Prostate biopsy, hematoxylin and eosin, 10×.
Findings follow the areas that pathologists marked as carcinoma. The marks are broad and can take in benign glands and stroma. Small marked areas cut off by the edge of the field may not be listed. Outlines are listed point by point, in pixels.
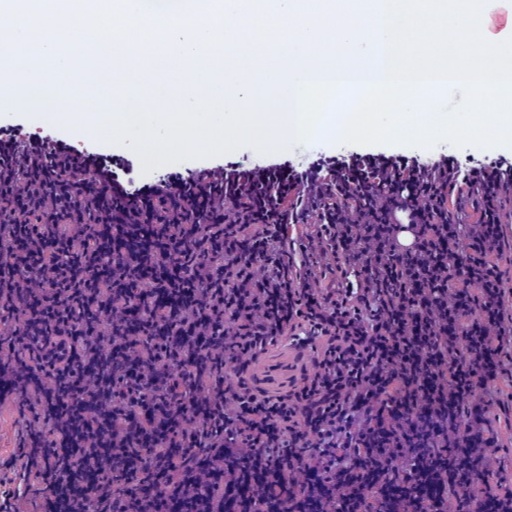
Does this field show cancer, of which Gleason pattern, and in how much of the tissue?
Yes: adenocarcinoma, Gleason pattern 5.
Pattern 5 in about 90% of the tissue.
Pattern 5:
(19, 126) (0, 189) (0, 511) (511, 511) (506, 164) (379, 149) (329, 169) (313, 246) (390, 351) (303, 343) (235, 392) (200, 369) (270, 289) (263, 168) (156, 184) (114, 151)